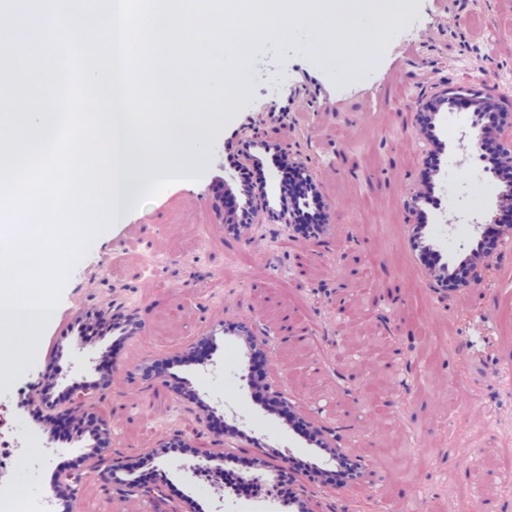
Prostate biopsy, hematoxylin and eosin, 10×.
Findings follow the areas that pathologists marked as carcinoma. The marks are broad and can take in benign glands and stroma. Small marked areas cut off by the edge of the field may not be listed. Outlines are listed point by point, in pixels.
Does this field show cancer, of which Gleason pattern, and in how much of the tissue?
Benign prostatic tissue; no carcinoma.